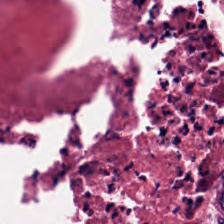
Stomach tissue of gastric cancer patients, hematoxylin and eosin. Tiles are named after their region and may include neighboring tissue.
Tissue type: debris.